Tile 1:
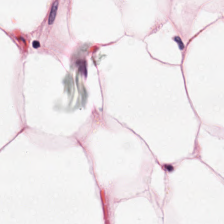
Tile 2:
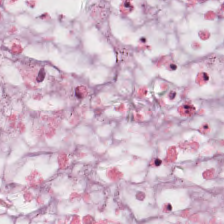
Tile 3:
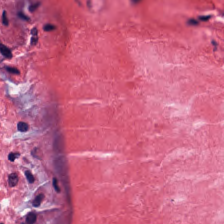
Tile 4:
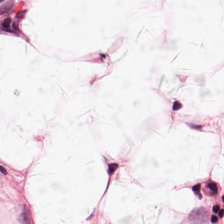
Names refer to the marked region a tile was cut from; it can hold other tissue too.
Stomach tissue of gastric cancer patients, hematoxylin and eosin.
Tile 1: adipose tissue.
Tile 2: mucin.
Tile 3: smooth muscle.
Tile 4: adipose tissue.